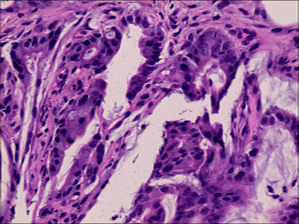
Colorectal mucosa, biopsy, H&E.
Diagnosis: adenocarcinoma.